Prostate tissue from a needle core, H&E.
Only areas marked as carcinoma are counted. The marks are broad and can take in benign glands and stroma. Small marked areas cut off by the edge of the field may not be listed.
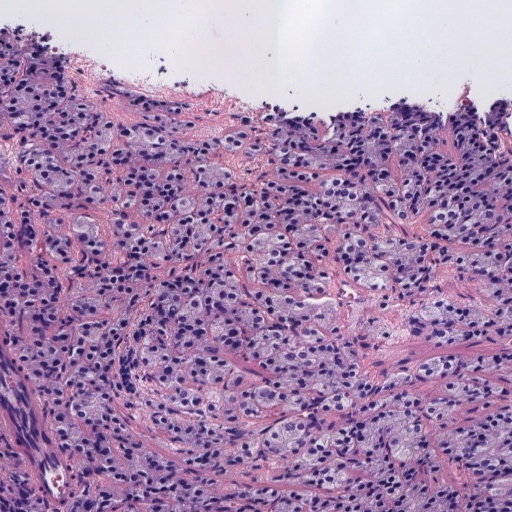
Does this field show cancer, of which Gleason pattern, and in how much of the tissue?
Yes: prostatic adenocarcinoma, Gleason pattern 5.
Pattern 5 in nearly all of the tissue.